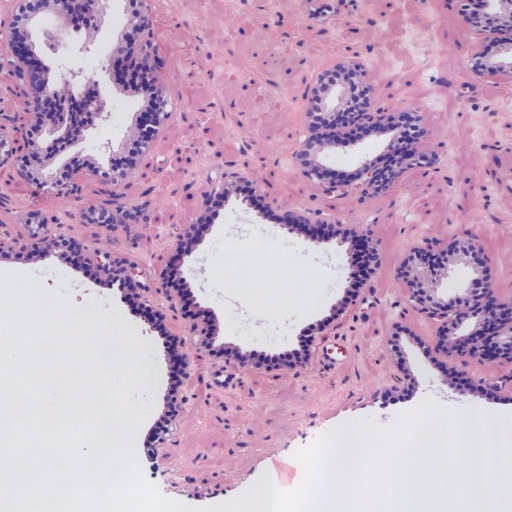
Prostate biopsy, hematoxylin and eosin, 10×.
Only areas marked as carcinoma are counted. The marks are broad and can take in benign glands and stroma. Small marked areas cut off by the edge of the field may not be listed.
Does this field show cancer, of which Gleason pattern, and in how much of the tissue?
Benign prostatic tissue; no carcinoma.